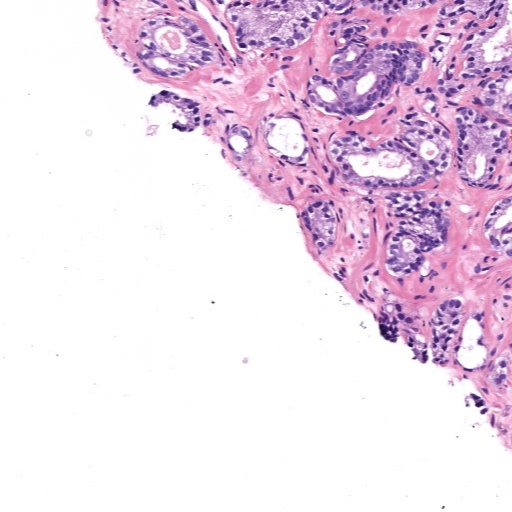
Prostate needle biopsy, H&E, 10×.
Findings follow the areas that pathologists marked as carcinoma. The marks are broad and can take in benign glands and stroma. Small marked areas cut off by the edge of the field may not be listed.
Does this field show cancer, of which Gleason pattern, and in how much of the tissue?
Yes: adenocarcinoma of the prostate, Gleason pattern 3.
Pattern 3 in about 30% of the tissue.